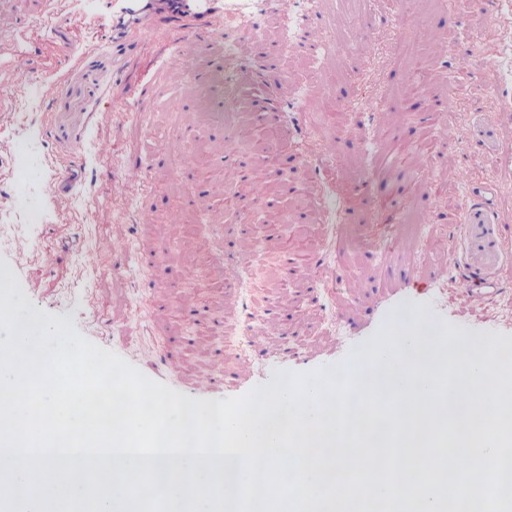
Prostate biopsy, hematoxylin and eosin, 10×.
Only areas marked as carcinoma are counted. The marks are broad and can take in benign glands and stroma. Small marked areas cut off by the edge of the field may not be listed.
No carcinoma. Benign prostate.